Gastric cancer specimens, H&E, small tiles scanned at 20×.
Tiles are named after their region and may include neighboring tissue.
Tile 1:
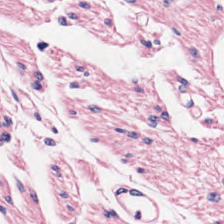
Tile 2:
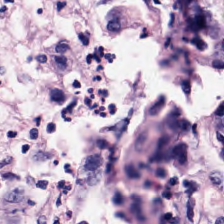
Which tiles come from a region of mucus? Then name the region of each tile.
None of them.
Tile 1: muscle.
Tile 2: debris.